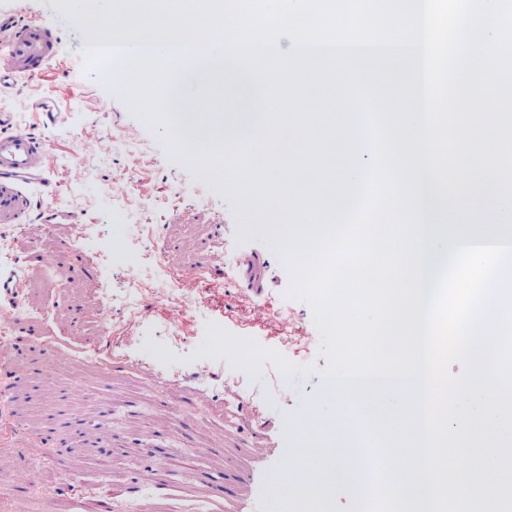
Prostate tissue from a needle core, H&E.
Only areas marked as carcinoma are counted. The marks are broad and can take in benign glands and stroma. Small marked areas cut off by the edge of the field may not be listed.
No carcinoma. Benign prostate.